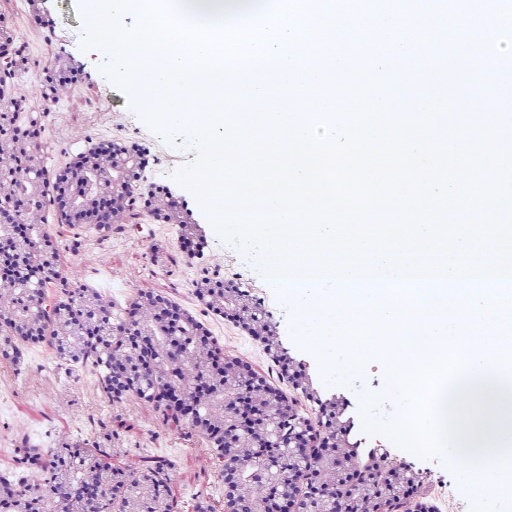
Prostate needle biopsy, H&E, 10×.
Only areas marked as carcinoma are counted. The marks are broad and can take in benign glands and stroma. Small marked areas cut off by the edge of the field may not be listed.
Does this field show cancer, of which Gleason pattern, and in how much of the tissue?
Yes: adenocarcinoma of the prostate, Gleason pattern 4.
Pattern 4 in nearly all of the tissue.